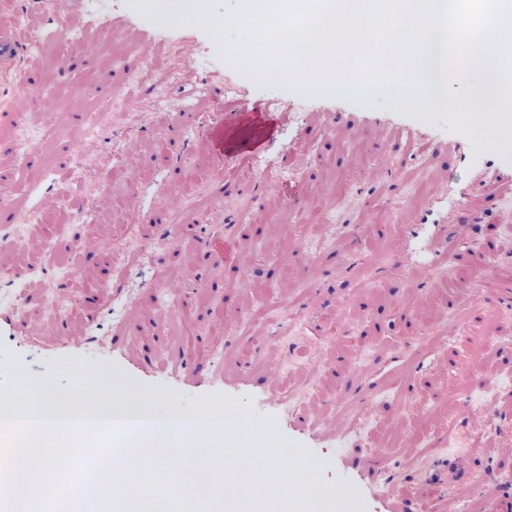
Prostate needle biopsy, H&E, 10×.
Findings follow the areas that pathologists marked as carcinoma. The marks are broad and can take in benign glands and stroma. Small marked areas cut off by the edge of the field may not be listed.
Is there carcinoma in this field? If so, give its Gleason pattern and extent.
No carcinoma. Benign prostate.